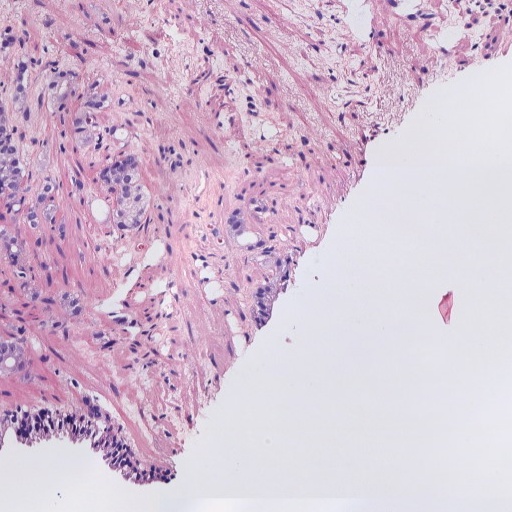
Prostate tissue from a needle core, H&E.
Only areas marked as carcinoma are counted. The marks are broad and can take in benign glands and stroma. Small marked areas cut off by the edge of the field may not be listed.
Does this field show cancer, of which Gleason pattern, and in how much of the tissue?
Yes: prostatic adenocarcinoma, Gleason pattern 4.
Pattern 4 in about 20% of the tissue.
No cribriform glands.